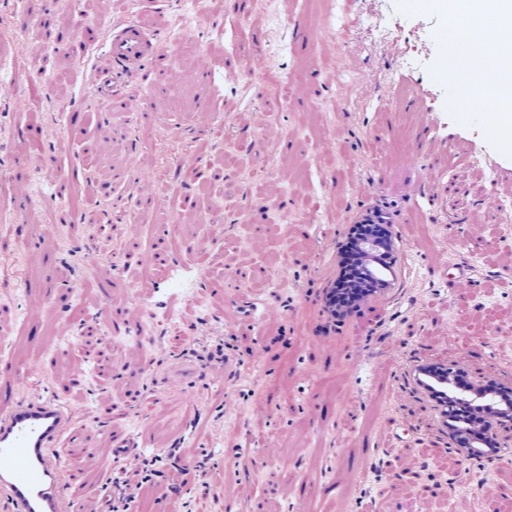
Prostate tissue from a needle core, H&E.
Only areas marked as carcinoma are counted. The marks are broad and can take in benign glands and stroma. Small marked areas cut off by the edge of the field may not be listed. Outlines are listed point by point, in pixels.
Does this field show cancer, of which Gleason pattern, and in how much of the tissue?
Benign prostatic tissue; no carcinoma.